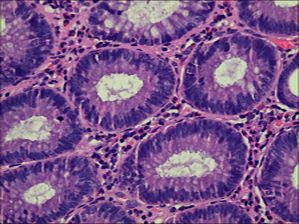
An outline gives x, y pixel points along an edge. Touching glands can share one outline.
Endoscopic biopsy of the large bowel, hematoxylin and eosin.
Epithelium:
28,0 0,0 0,89 26,79 49,54 49,26
60,95 39,86 0,101 1,164 47,158 74,149 82,129
95,167 76,157 1,172 0,223 53,223 92,194
68,81 74,103 89,120 109,131 141,122 164,106 175,90 167,62 123,48 89,52
123,206 117,207 102,202 87,205 84,211 75,215 68,223 135,223
90,28 99,39 148,45 162,43 199,26 214,3 212,0 94,0
247,147 226,124 207,118 179,122 134,148 119,171 120,187 137,187 149,205 226,197 243,178
242,207 228,202 220,202 205,209 186,209 166,223 252,223
272,44 255,36 232,35 198,47 185,63 186,101 201,110 247,112 275,75 278,56
239,0 239,16 252,28 298,35 298,0
277,136 263,162 261,194 274,212 298,223 298,126
298,54 293,58 282,72 278,85 278,98 283,103 298,108
The findings are those of low-grade dysplasia (intraepithelial neoplasia).